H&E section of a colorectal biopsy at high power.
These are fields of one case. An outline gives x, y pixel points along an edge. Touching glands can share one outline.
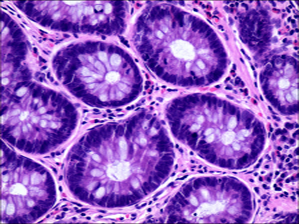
Epithelium in the picture above:
(0, 10) (0, 137) (27, 152) (52, 151) (75, 125) (76, 111) (31, 76) (25, 37)
(0, 141) (0, 223) (32, 223) (55, 200) (52, 178) (42, 165) (16, 154)
(14, 0) (30, 19) (70, 32) (119, 34) (128, 14) (126, 0)
(57, 53) (54, 68) (72, 94) (92, 106) (124, 104) (140, 92) (141, 77) (128, 54) (113, 44) (81, 42)
(157, 117) (138, 108) (125, 119) (85, 133) (64, 159) (64, 179) (72, 194) (98, 206) (130, 205) (165, 181) (174, 154)
(142, 11) (132, 38) (138, 54) (158, 76) (180, 85) (201, 86) (219, 78) (225, 52) (205, 22) (170, 4)
(252, 202) (246, 187) (234, 177) (191, 178) (161, 211) (160, 218) (144, 223) (247, 223)
(167, 106) (174, 135) (206, 160) (243, 168) (258, 157) (266, 134) (249, 109) (236, 107) (212, 93) (177, 98)
(249, 9) (241, 20) (239, 36) (250, 49) (265, 51) (269, 46) (271, 35) (269, 16) (264, 10)
(275, 55) (265, 62) (259, 74) (264, 93) (282, 114) (298, 112) (298, 59) (288, 55)
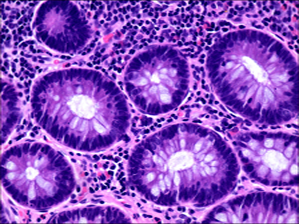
Epithelium in the picture above:
(0, 82) (0, 143) (15, 126) (18, 112) (15, 105) (17, 93) (10, 84)
(0, 154) (0, 183) (21, 204) (45, 209) (70, 195) (73, 179) (68, 161) (46, 144) (27, 142)
(30, 91) (32, 116) (40, 127) (65, 145) (100, 151) (124, 135) (129, 116) (125, 96) (110, 79) (97, 71) (66, 69) (51, 72) (36, 82)
(47, 0) (38, 9) (33, 24) (36, 37) (59, 51) (73, 53) (88, 37) (86, 20) (69, 0)
(50, 223) (130, 223) (129, 219) (125, 218) (116, 208) (89, 205) (83, 209) (63, 211) (56, 214)
(150, 45) (145, 52) (128, 60) (124, 83) (140, 111) (157, 114) (177, 106) (186, 95) (187, 63) (170, 47)
(135, 147) (128, 162) (129, 180) (156, 203) (207, 205) (229, 193) (238, 181) (235, 156) (228, 145) (196, 123) (165, 126)
(298, 199) (268, 192) (239, 196) (214, 208) (202, 223) (298, 223)
(208, 51) (210, 84) (226, 105) (266, 125) (298, 114) (298, 63) (282, 44) (253, 30) (227, 33)
(237, 136) (237, 149) (244, 170) (251, 177) (266, 185) (298, 185) (298, 136) (281, 132) (242, 133)
Diagnosis: low-grade intraepithelial neoplasia.